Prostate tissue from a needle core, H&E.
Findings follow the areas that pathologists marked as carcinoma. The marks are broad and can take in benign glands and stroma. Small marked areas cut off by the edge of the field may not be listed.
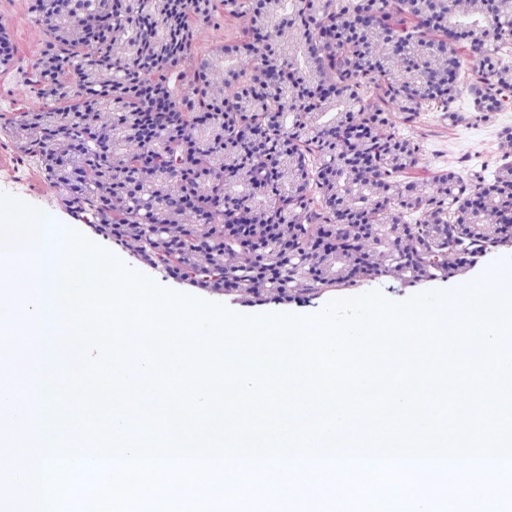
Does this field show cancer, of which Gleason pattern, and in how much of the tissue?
Yes: adenocarcinoma, Gleason pattern 4.
Pattern 4 in about 90% of the tissue.